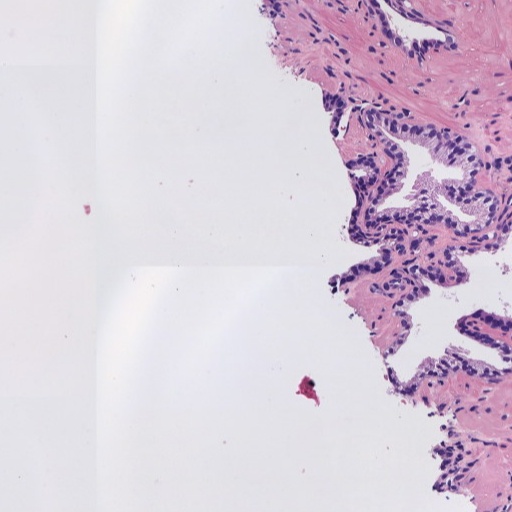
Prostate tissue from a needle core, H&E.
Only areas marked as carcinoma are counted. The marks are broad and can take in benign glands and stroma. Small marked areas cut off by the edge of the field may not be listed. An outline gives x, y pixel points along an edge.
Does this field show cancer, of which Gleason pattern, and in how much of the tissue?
Benign prostatic tissue; no carcinoma.